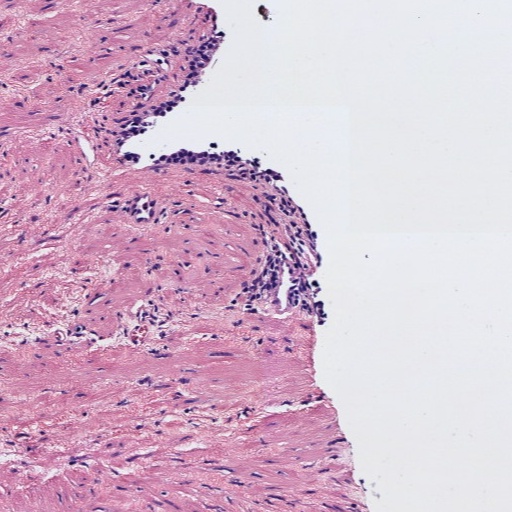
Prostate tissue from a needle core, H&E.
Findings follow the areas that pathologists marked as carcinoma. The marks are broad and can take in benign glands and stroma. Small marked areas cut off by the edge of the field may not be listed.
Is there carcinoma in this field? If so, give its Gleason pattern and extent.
Benign prostatic tissue; no carcinoma.